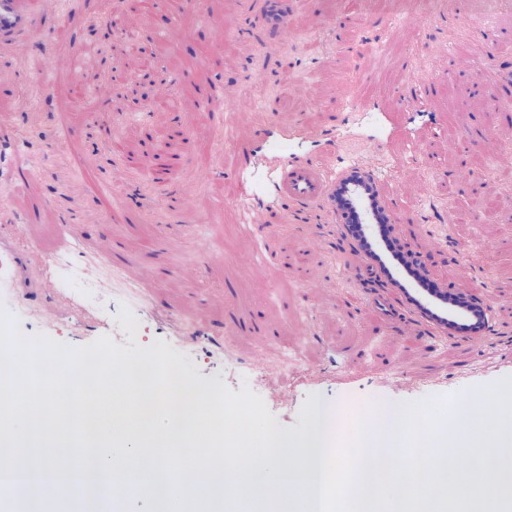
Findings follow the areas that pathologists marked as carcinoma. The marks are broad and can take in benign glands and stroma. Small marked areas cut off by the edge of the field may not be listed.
H&E section of a prostate core biopsy.
Benign prostatic tissue; no carcinoma.